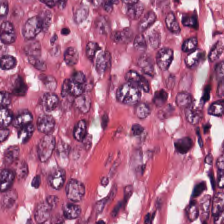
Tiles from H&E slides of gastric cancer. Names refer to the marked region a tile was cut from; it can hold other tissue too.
Region of tumor epithelium.
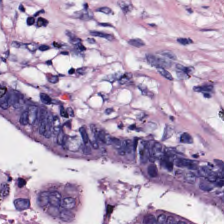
Region of tumor epithelium.
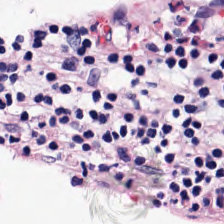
Region of lymphocyte aggregate.
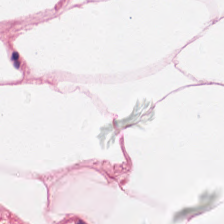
Region of adipose tissue.
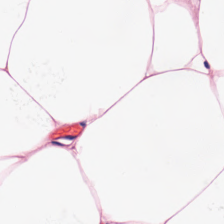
Region of adipose tissue.
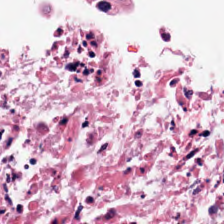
Region of debris.